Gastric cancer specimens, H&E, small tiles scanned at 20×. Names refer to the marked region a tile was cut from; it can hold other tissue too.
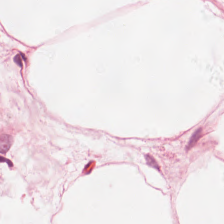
Tissue type: adipose tissue.
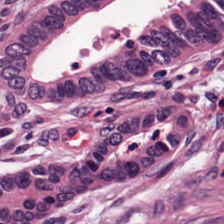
Tissue type: tumor epithelium.
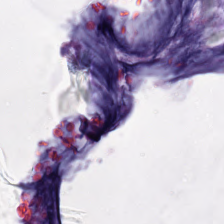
Tissue type: mucus.
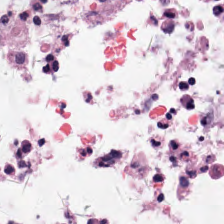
Tissue type: debris.
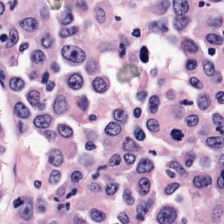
Tissue type: tumor epithelium.
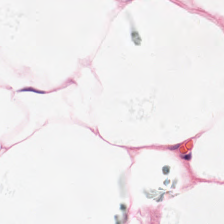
Tissue type: adipose tissue.